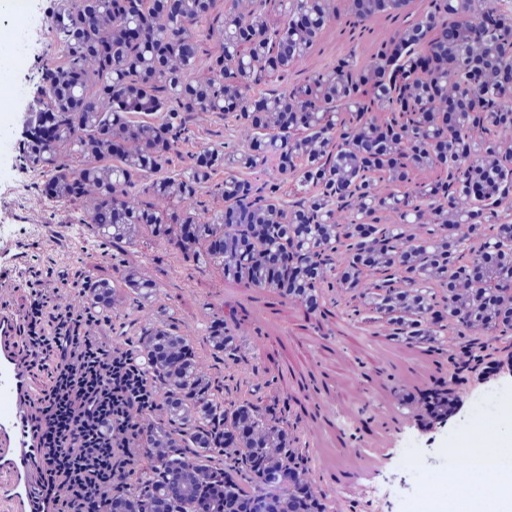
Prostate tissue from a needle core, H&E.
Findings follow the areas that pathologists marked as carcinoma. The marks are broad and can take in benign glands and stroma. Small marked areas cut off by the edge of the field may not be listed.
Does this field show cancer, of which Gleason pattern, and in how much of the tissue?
Yes: adenocarcinoma of the prostate, Gleason patterns 4 and 5.
Pattern 4 in about 55% and pattern 5 in about 10% of the tissue.